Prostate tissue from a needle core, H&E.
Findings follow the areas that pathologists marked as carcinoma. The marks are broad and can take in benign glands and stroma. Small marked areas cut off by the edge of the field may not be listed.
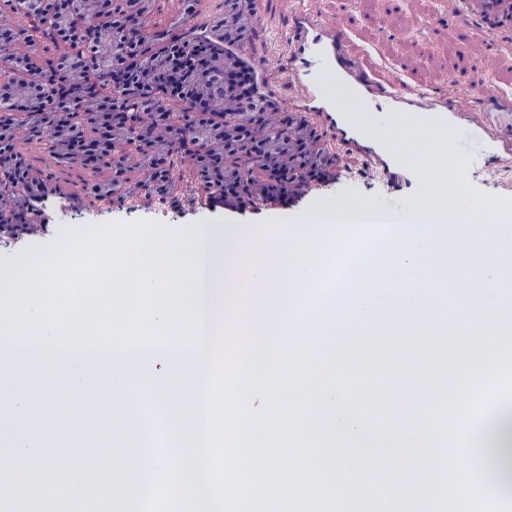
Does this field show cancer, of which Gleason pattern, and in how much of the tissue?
Yes: adenocarcinoma, Gleason pattern 5.
Pattern 5 in about 65% of the tissue.